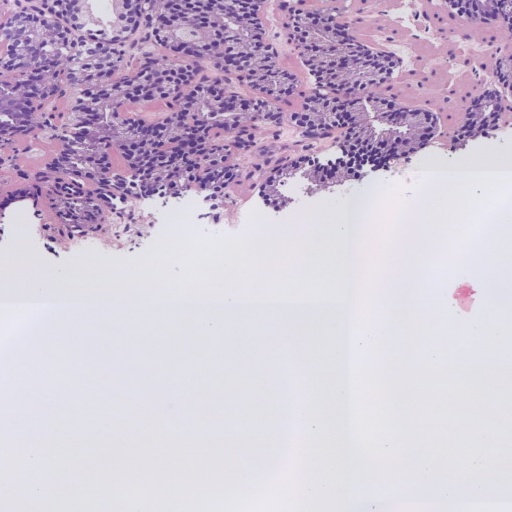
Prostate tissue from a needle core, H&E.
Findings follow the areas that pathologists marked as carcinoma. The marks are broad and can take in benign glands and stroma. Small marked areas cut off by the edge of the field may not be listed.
Adenocarcinoma of the prostate, Gleason pattern 4 in about 80% of the tissue.